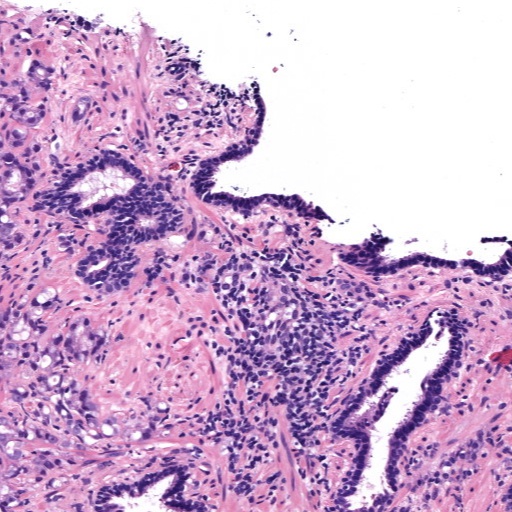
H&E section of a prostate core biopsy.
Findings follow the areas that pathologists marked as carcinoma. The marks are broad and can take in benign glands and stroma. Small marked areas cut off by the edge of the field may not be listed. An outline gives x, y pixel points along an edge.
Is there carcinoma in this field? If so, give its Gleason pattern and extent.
Yes: adenocarcinoma of the prostate, Gleason pattern 4.
Pattern 4 in about 10% of the tissue.
No cribriform glands.
Pattern 4:
(60, 284) (0, 297) (0, 511) (43, 511) (68, 489) (54, 471) (122, 430) (120, 412) (100, 407) (77, 378) (106, 345) (97, 324) (63, 302)
(0, 93) (0, 265) (21, 235) (14, 221) (21, 198) (36, 189) (36, 170) (22, 154) (26, 139) (49, 115) (47, 104)